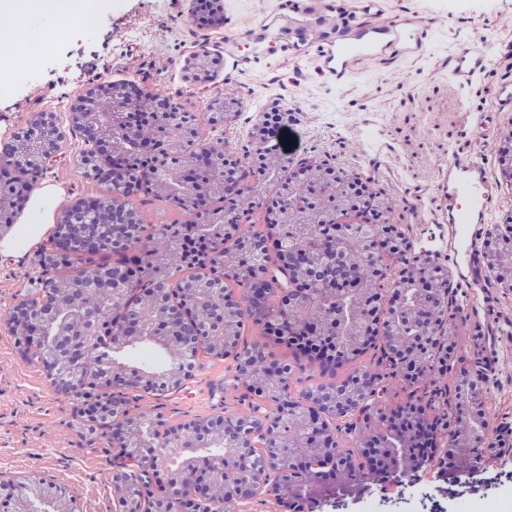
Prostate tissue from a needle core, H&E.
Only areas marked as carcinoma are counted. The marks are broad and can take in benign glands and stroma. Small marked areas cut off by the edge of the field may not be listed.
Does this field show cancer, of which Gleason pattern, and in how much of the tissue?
Yes: adenocarcinoma, Gleason pattern 4.
Pattern 4 in about 75% of the tissue.
Cribriform pattern: absent.